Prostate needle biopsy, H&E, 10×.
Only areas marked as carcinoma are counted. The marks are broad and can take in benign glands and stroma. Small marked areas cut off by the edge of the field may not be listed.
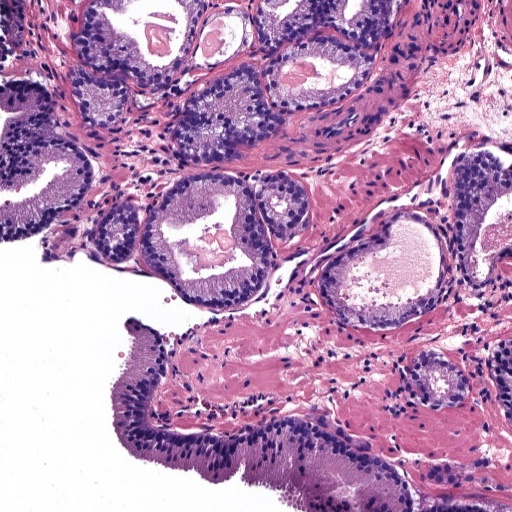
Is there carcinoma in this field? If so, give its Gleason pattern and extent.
Yes: adenocarcinoma, Gleason pattern 3.
Pattern 3 in about 35% of the tissue.